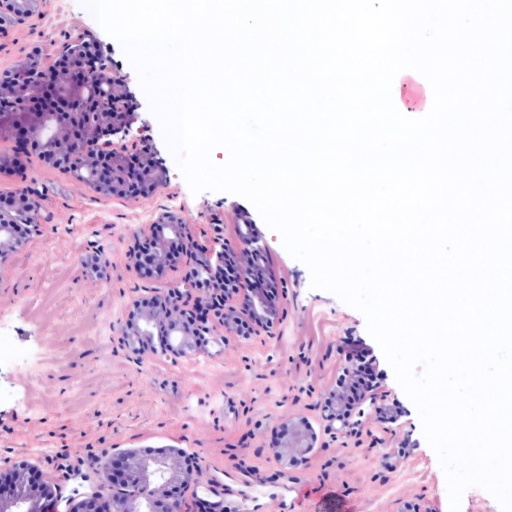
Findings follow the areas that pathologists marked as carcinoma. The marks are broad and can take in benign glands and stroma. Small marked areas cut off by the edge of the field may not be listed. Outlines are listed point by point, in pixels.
H&E section of a prostate core biopsy.
Diagnosis: adenocarcinoma
Gleason pattern 4: about 40% of the tissue
Pattern 4:
202,456 155,440 129,440 97,453 55,489 15,451 0,461 0,511 195,511
1,66 0,273 9,256 48,229 52,198 73,183 152,216 127,260 138,286 120,323 119,345 127,356 210,360 235,342 267,335 281,300 279,268 237,204 189,209 170,196 129,88 98,40 70,45 45,69 49,47 40,44
0,53 25,36 34,34 42,26 48,26 58,0 0,0